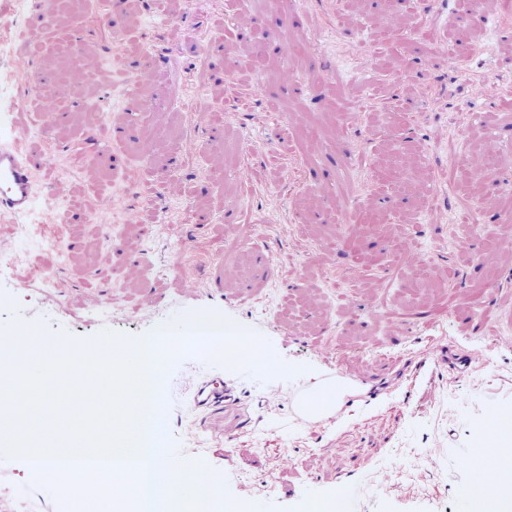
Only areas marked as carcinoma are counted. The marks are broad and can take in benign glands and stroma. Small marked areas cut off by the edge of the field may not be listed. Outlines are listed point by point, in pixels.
Prostate needle biopsy, H&E, 10×.
Benign prostatic tissue; no carcinoma.